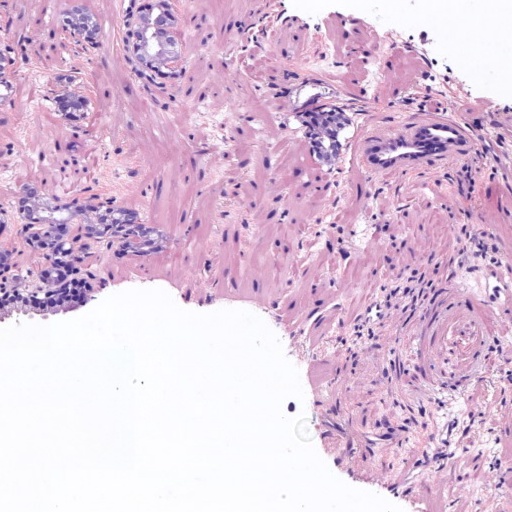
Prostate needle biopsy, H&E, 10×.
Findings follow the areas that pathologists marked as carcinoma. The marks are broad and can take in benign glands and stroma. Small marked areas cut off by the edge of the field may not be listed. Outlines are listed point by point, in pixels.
Adenocarcinoma of the prostate, Gleason pattern 4 in about 5% of the tissue.
Cribriform pattern: absent.
Pattern 4:
0,1 0,129 24,114 84,132 96,115 83,92 101,74 112,44 102,16 89,1